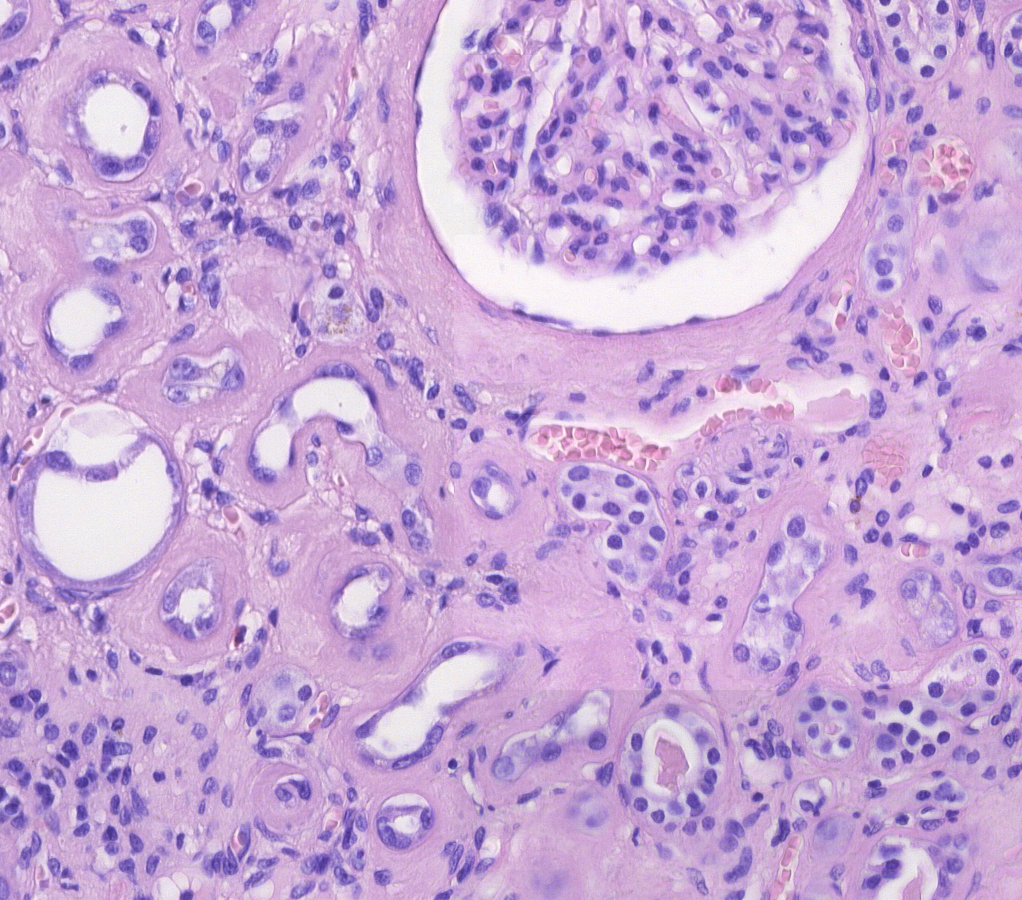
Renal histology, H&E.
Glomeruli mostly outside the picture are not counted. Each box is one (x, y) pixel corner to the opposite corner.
One non-sclerosed glomerulus.
Non-sclerosed:
- (388, 0) to (889, 341) (cut by the edge)